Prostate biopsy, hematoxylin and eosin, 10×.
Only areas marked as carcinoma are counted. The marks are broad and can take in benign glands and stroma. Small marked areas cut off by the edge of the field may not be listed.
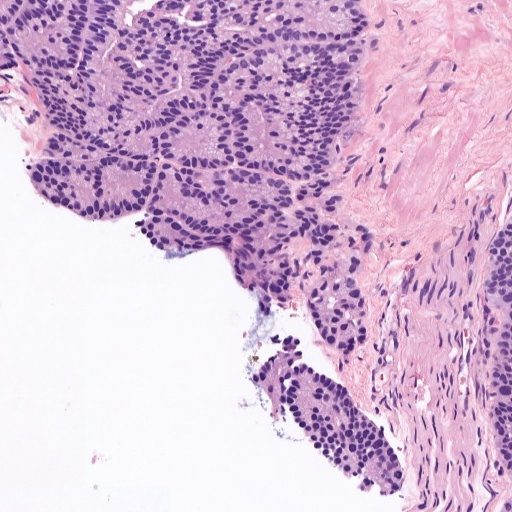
Diagnosis: prostatic adenocarcinoma
Gleason pattern 4: about 50% of the tissue
Cribriform glands are present.